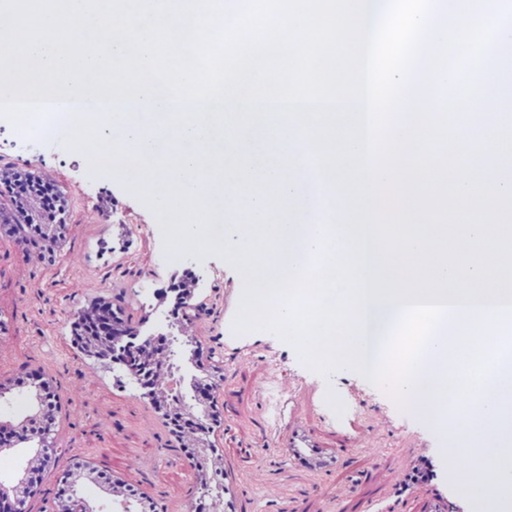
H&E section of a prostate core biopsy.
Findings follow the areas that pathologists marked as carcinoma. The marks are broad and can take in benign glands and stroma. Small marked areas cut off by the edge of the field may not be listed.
Adenocarcinoma of the prostate, Gleason pattern 3 in about 60% of the tissue.